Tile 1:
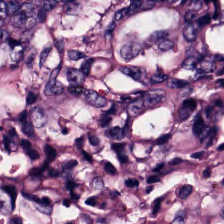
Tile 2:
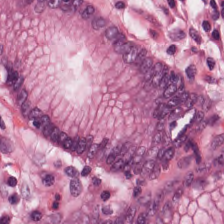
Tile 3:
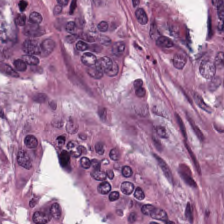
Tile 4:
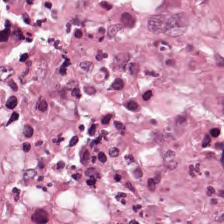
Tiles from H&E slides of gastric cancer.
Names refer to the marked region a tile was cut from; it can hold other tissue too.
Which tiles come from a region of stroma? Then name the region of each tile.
None of them.
Tile 1: tumor epithelium.
Tile 2: normal mucosa.
Tile 3: tumor epithelium.
Tile 4: debris.